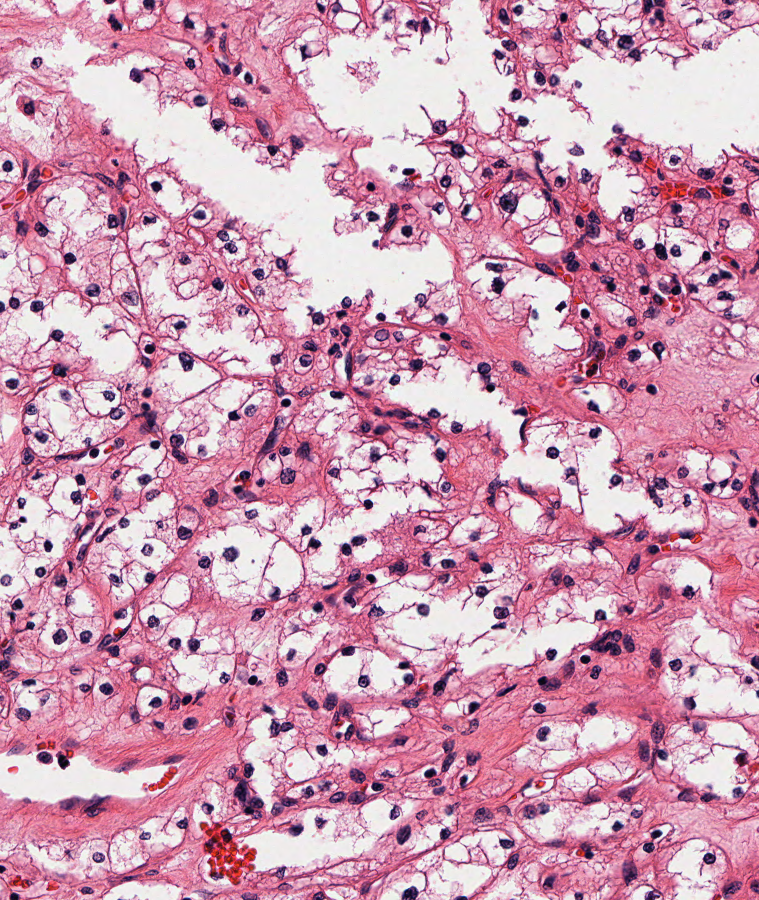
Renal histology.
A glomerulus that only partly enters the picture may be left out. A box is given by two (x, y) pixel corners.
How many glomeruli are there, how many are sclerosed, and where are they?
No glomeruli in this field.